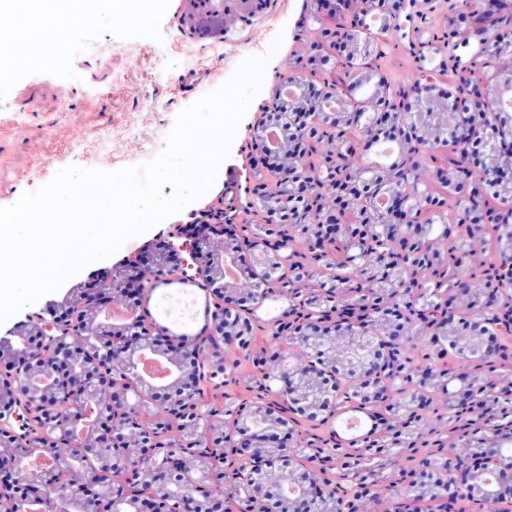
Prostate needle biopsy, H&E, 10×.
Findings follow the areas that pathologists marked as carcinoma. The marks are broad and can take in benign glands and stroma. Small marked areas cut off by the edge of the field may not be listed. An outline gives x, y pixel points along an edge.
Adenocarcinoma, Gleason pattern 4 in about 90% of the tissue.
Pattern 4:
511,0 312,0 225,192 0,358 0,511 511,511